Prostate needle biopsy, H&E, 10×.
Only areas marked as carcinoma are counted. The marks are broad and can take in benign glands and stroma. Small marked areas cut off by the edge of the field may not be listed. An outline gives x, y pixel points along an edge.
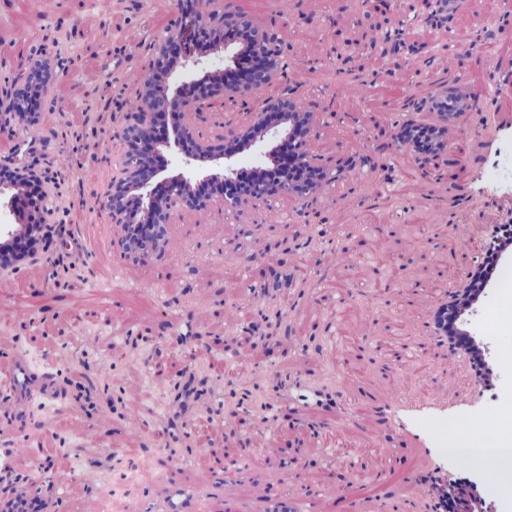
Benign prostatic tissue; no carcinoma.